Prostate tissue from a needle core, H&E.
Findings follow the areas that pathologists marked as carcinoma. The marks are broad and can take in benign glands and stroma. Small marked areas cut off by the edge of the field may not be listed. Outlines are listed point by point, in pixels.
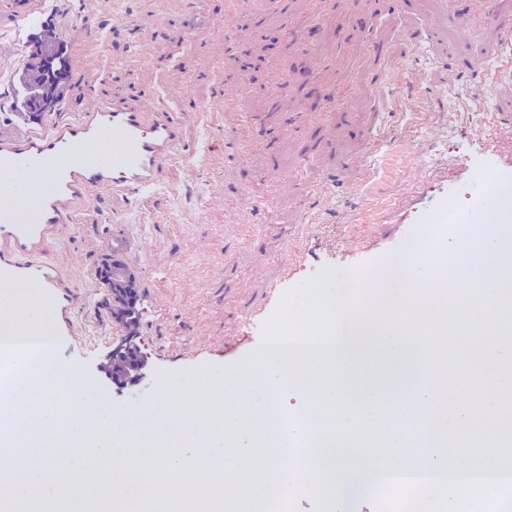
Prostatic adenocarcinoma, Gleason pattern 3 in about 10% of the tissue.
Pattern 3:
(91, 0) (0, 0) (0, 143) (11, 155) (41, 156) (84, 128) (99, 90)